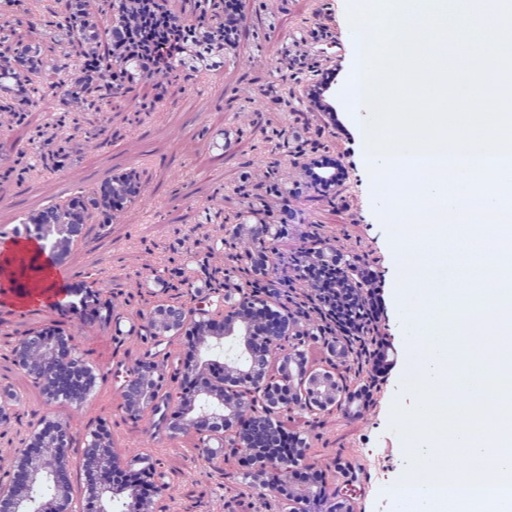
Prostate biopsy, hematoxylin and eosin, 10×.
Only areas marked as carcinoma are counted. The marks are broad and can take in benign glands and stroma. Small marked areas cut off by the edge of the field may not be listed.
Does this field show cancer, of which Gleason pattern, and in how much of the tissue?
Yes: adenocarcinoma of the prostate, Gleason pattern 4.
Pattern 4 in under 5% of the tissue.